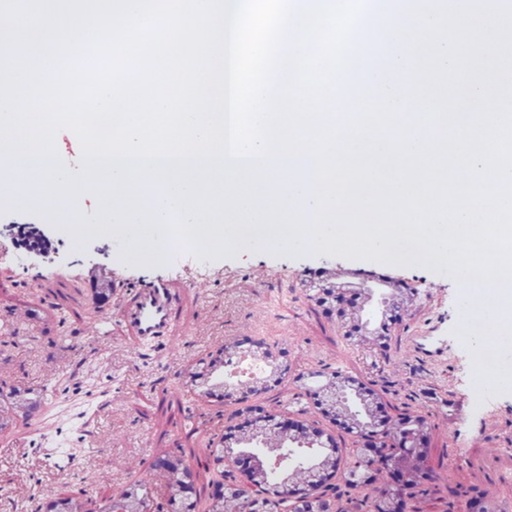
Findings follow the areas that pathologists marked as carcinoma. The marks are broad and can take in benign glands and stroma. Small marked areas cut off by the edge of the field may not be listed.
H&E section of a prostate core biopsy.
Diagnosis: prostatic adenocarcinoma
Gleason pattern 4: about 85% of the tissue
No cribriform glands.